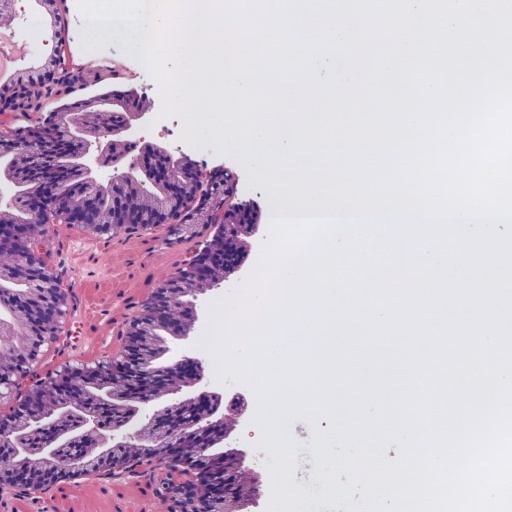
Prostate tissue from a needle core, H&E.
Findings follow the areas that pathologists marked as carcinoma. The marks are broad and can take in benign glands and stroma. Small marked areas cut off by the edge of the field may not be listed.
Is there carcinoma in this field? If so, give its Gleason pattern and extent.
Benign prostatic tissue; no carcinoma.